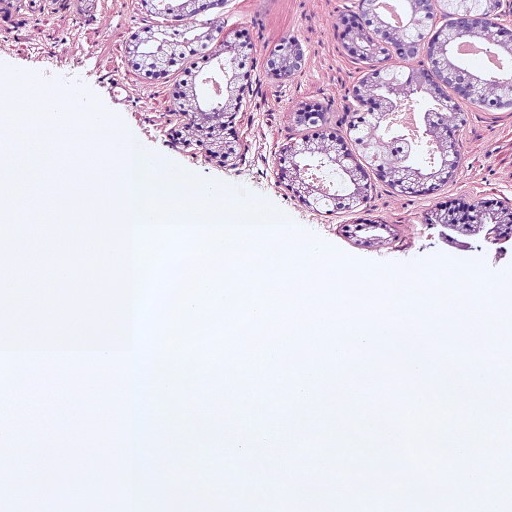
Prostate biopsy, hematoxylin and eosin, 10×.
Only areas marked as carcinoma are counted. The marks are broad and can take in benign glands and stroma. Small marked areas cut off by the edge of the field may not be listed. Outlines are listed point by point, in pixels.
Diagnosis: prostatic adenocarcinoma
Gleason pattern 3: about 60% of the tissue
Pattern 3:
126,0 117,67 127,85 160,96 172,119 208,140 259,127 269,110 253,31 266,21 263,0
318,0 331,15 333,48 356,83 338,121 275,152 271,181 280,199 304,218 337,223 378,206 386,191 429,196 453,189 469,174 480,142 511,128 511,7 448,21 437,0